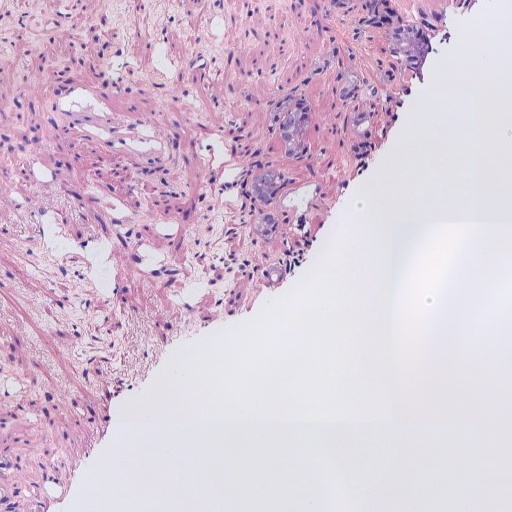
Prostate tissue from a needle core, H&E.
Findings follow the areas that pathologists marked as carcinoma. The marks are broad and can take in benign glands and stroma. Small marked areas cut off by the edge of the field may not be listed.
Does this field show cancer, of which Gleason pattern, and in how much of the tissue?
Yes: adenocarcinoma, Gleason pattern 4.
Pattern 4 in about 15% of the tissue.